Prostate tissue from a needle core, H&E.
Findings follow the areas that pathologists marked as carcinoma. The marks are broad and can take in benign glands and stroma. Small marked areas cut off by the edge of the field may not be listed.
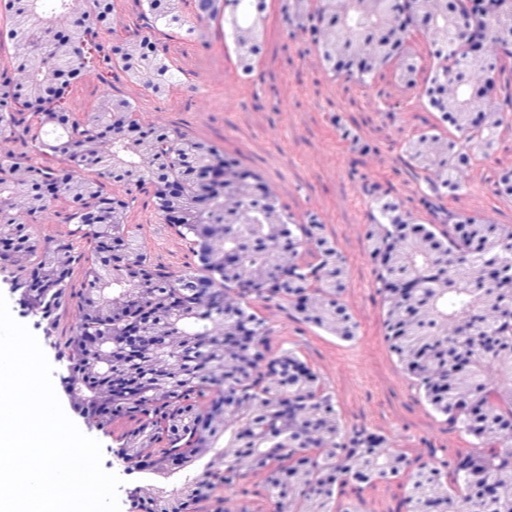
Prostatic adenocarcinoma, Gleason pattern 4 in about 10% of the tissue.
No cribriform glands.